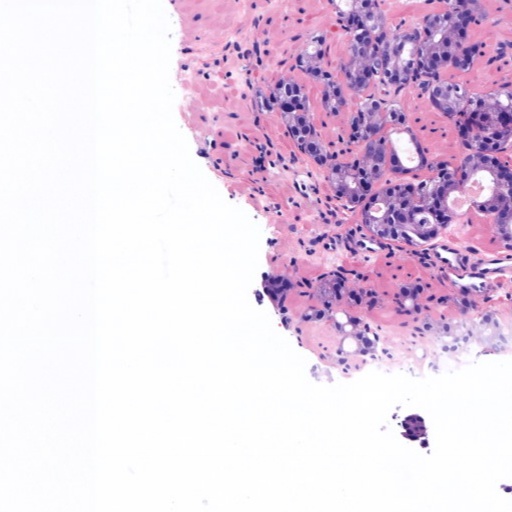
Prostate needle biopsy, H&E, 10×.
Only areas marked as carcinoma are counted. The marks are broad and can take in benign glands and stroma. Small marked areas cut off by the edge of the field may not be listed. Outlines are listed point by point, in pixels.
Adenocarcinoma of the prostate, Gleason pattern 4 in about 55% of the tissue.
No cribriform glands.
Pattern 4:
(314, 0) (256, 77) (260, 125) (339, 182) (367, 235) (414, 246) (464, 293) (511, 296) (511, 0)